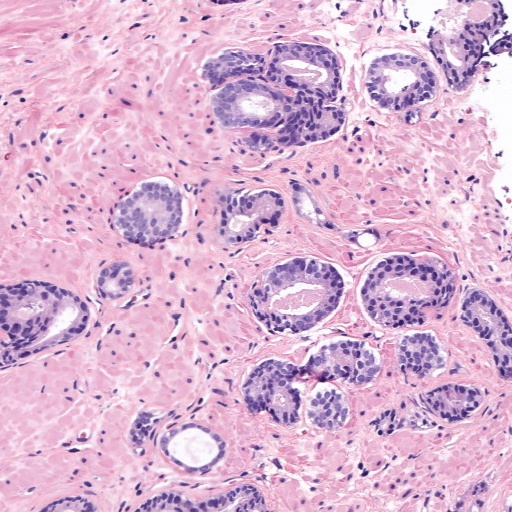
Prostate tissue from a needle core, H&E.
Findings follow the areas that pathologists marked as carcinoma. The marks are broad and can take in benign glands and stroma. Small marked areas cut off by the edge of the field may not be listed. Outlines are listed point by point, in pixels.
Diagnosis: adenocarcinoma
Gleason pattern 3: about 10% of the tissue
Pattern 3:
131,511 275,511 267,492 232,468 227,444 218,432 191,420 167,425 155,442 154,452 163,463 190,477 197,496 189,502 172,492 160,491
246,286 251,322 268,336 313,331 356,300 373,324 400,333 424,330 438,319 457,322 490,350 498,377 511,384 509,312 491,289 464,286 433,251 378,253 352,267 299,256 263,267